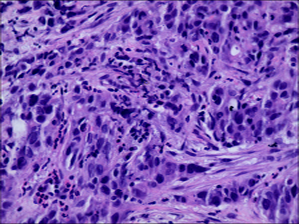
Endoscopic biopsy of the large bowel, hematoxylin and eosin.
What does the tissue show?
Adenocarcinoma.